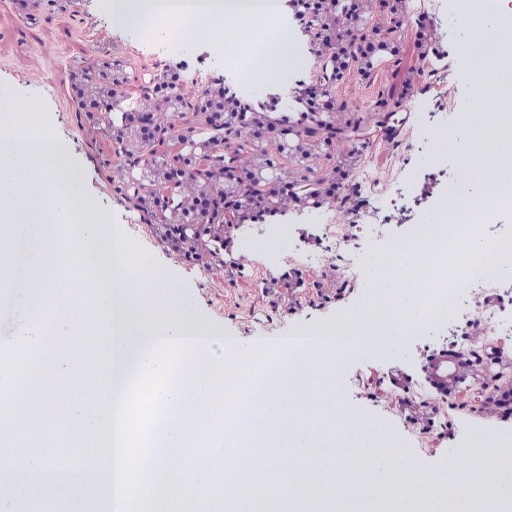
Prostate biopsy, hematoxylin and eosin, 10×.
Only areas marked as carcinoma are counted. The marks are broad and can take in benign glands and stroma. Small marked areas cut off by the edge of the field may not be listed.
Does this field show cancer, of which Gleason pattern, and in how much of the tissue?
Yes: adenocarcinoma of the prostate, Gleason pattern 4.
Pattern 4 in about 55% of the tissue.
No cribriform glands.